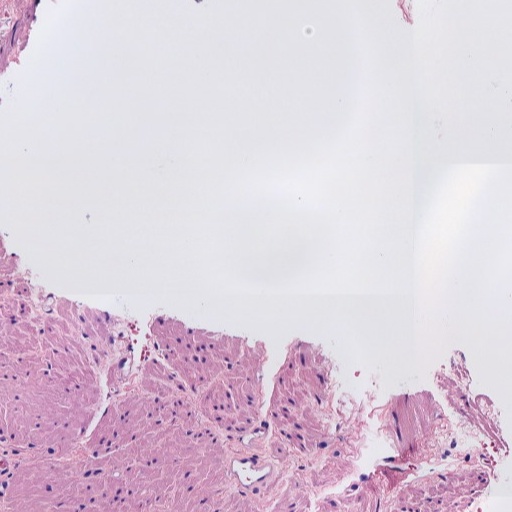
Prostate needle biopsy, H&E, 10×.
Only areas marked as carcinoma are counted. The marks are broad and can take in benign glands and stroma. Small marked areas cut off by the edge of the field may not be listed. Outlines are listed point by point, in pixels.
No carcinoma. Benign prostate.